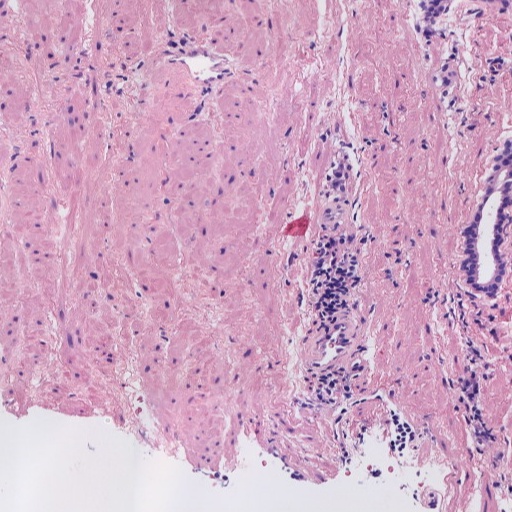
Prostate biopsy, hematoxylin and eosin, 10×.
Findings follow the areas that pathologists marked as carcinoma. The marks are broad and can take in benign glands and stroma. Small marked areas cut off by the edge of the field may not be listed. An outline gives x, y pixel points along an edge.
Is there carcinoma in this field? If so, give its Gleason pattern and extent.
Benign prostatic tissue; no carcinoma.